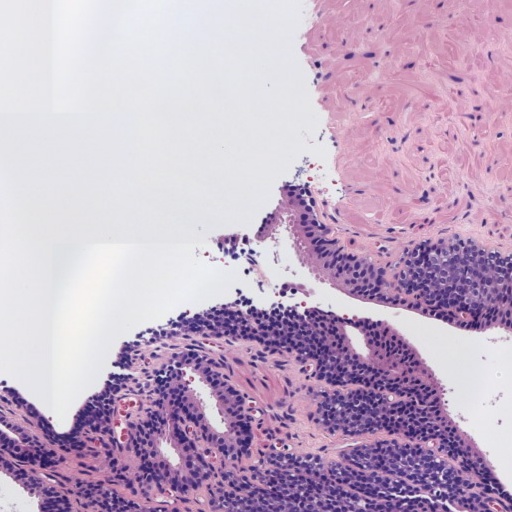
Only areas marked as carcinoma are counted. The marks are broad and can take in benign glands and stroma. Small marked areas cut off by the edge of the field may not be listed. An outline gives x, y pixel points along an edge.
H&E section of a prostate core biopsy.
No carcinoma. Benign prostate.